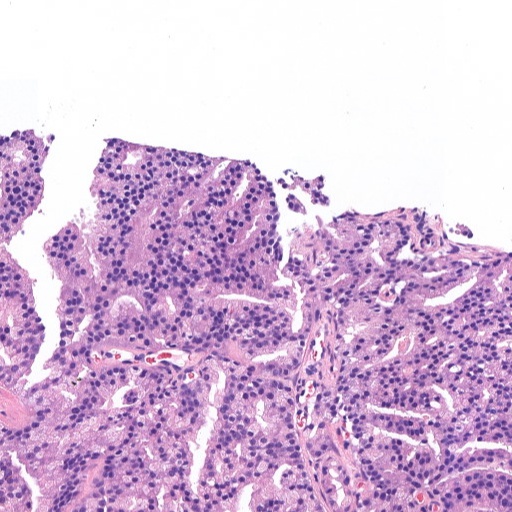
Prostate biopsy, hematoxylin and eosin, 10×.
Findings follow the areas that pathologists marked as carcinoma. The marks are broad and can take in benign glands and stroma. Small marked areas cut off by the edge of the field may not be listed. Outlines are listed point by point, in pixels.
Adenocarcinoma of the prostate, Gleason pattern 4 in about 90% of the tissue.
Pattern 4:
0,143 0,511 511,511 510,258 387,228 284,246 244,183 133,148 76,241 73,367 34,402 3,264 28,153